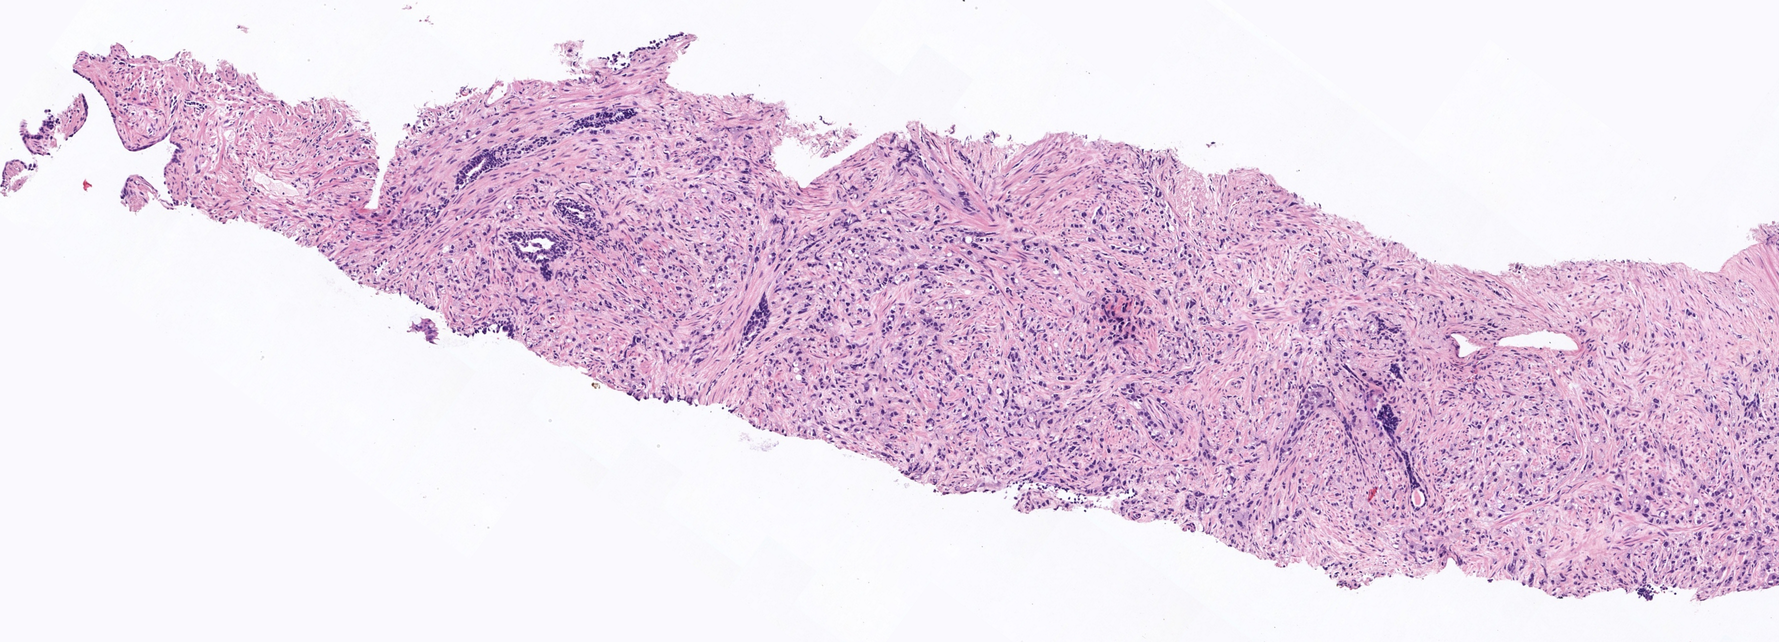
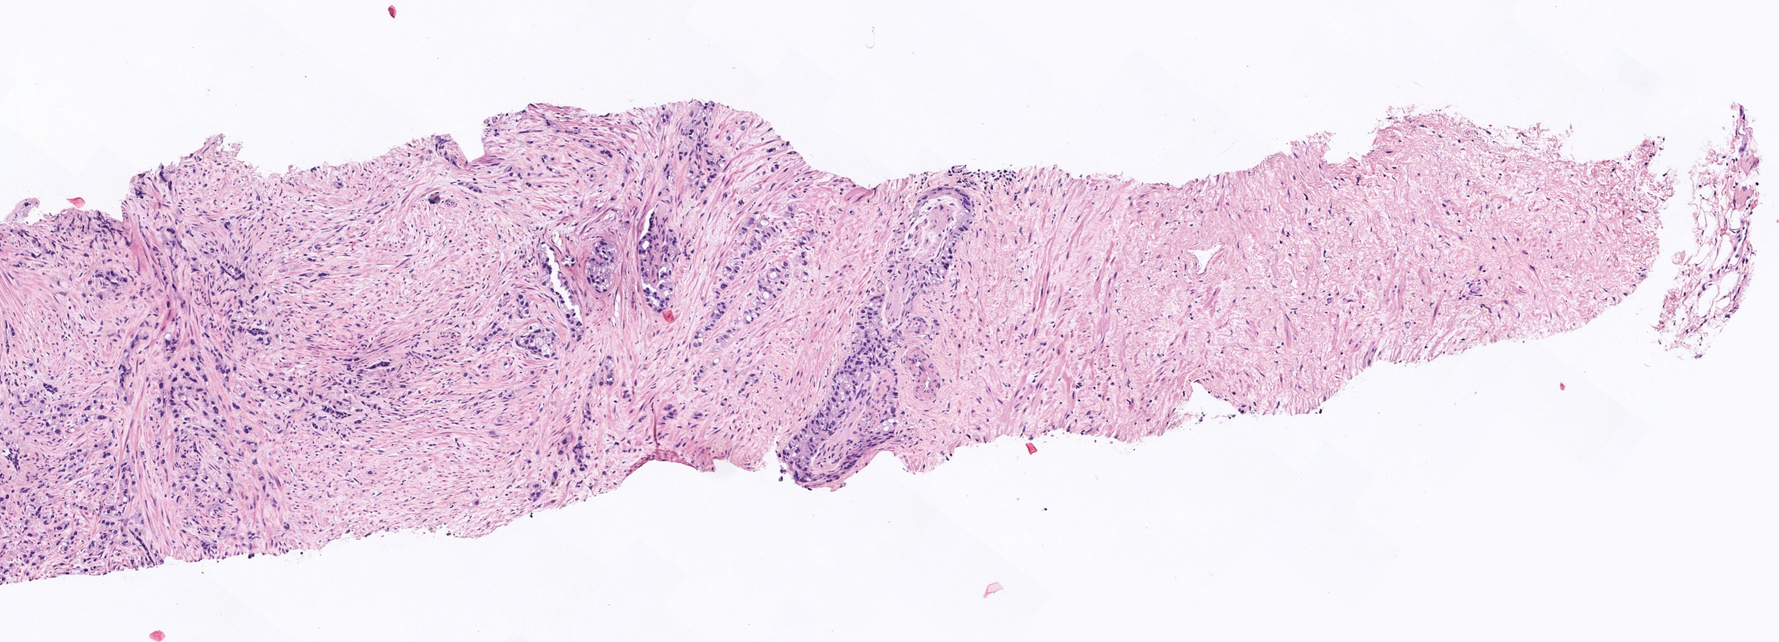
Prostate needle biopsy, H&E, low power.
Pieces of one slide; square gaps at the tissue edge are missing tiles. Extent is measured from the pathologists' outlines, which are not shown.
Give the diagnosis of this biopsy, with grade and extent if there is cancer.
Adenocarcinoma, Gleason score 5+5=10, grade group 5.
Carcinoma involves about 40% of the tissue.